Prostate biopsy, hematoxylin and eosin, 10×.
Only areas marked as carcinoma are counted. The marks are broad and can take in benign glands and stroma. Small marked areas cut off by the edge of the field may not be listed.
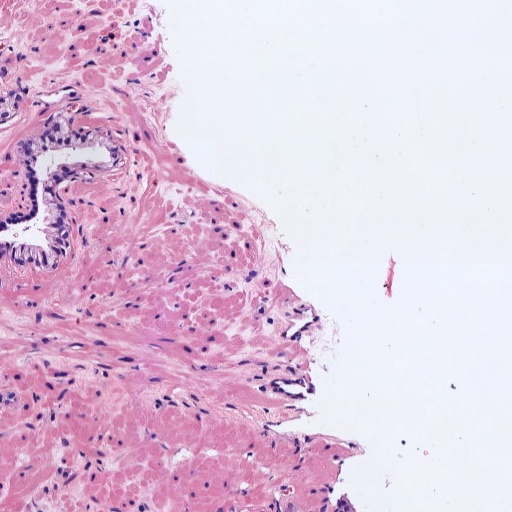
Benign prostatic tissue; no carcinoma.